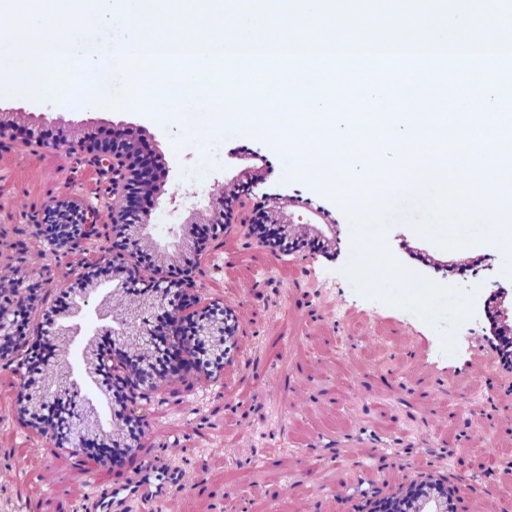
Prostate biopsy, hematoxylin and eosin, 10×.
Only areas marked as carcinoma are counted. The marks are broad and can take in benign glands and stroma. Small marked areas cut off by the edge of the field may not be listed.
No carcinoma. Benign prostate.